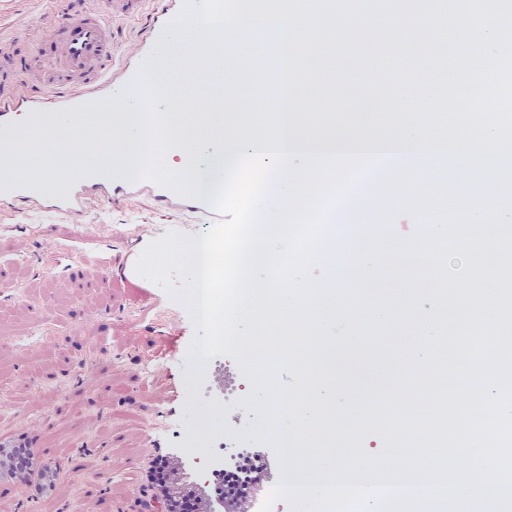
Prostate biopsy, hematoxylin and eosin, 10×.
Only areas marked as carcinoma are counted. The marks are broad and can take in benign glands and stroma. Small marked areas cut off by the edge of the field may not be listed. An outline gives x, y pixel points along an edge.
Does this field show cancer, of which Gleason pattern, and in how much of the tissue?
Yes: prostatic adenocarcinoma, Gleason pattern 3.
Pattern 3 in about 5% of the tissue.
Pattern 3:
1,433 0,491 20,486 25,492 24,501 8,511 39,511 54,496 63,473 64,463 62,469 55,458 40,459 38,457 42,443 32,428 20,427